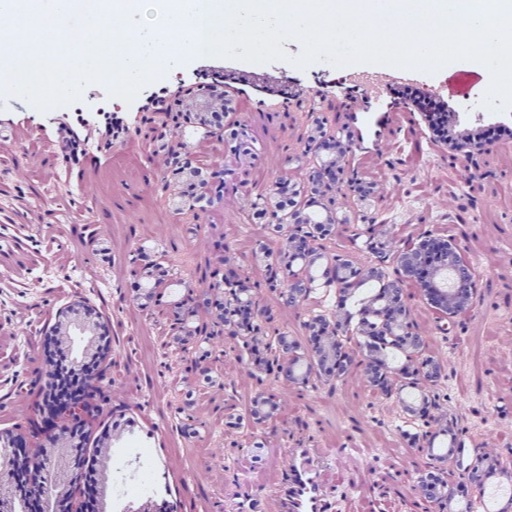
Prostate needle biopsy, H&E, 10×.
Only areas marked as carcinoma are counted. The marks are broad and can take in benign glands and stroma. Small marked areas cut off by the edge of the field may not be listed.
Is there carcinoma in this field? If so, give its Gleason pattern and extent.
Yes: adenocarcinoma, Gleason pattern 4.
Pattern 4 in about 20% of the tissue.
Cribriform pattern: absent.